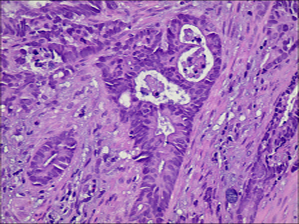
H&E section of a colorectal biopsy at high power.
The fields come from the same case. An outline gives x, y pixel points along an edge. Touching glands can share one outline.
Tumor in the picture above:
65,131 57,137 47,137 46,145 40,148 33,158 32,169 27,173 33,182 54,181 62,174 72,156 75,143
203,16 179,14 147,45 114,47 97,63 127,108 140,149 134,158 145,164 132,223 164,223 182,155 218,75 219,38
298,73 294,75 275,108 273,118 259,145 258,159 252,168 252,176 246,188 242,190 238,213 242,215 245,223 252,222 257,204 263,196 270,198 275,196 287,162 298,150
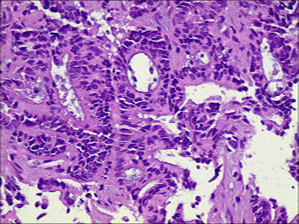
Tumor in the picture above:
0,0 0,223 22,223 19,182 83,199 92,223 120,205 163,223 176,184 195,185 155,158 170,147 213,179 223,167 208,223 298,223 240,173 246,114 277,134 290,120 298,0; excluding 180,107 184,99 183,89 185,86 198,85 211,81 226,88 238,88 243,81 246,81 250,85 258,87 255,92 256,100 253,100 250,97 245,97 242,102 229,101 225,103 221,101 218,95 209,97 202,103 194,103 191,100 188,100 181,108; excluding 54,56 60,58 63,54 68,54 68,65 71,73 70,85 81,107 83,119 71,117 60,104 56,85 49,72 50,61
Impression: colorectal adenocarcinoma.